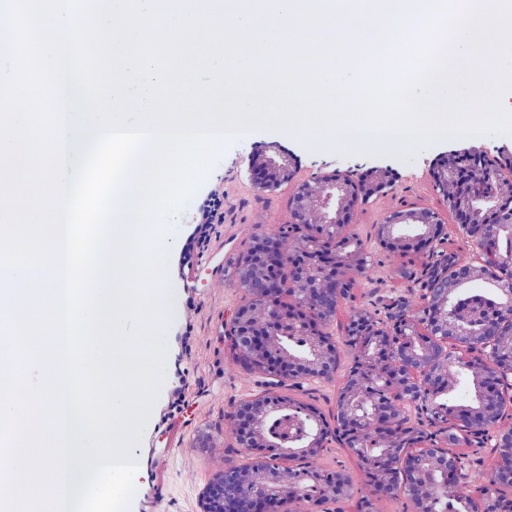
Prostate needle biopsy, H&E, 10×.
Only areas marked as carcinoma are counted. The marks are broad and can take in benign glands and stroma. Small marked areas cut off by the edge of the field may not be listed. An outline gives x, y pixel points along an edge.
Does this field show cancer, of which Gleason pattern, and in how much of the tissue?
Yes: prostatic adenocarcinoma, Gleason pattern 3.
Pattern 3 in about 80% of the tissue.
Pattern 3:
511,150 439,171 251,154 287,226 239,259 247,296 215,348 259,386 231,408 239,453 199,511 511,511